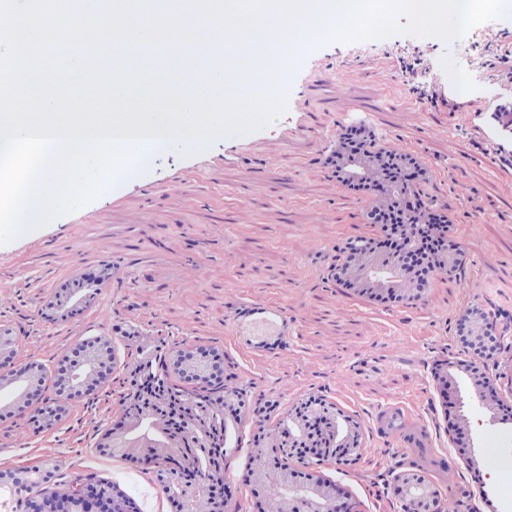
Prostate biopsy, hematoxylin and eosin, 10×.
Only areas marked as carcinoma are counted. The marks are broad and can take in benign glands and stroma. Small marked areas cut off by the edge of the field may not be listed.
Diagnosis: adenocarcinoma
Gleason pattern 4: about 60% of the tissue
Cribriform pattern: absent.